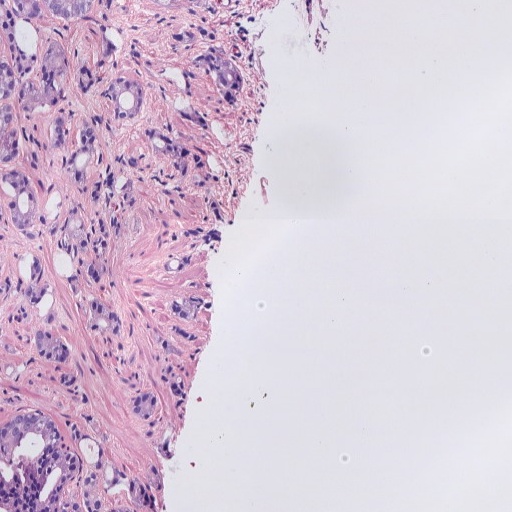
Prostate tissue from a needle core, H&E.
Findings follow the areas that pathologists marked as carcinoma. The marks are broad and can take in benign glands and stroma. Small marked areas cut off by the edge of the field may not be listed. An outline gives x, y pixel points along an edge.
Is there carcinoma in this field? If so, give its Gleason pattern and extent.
Yes: adenocarcinoma, Gleason pattern 3.
Pattern 3 in about 65% of the tissue.
Pattern 3:
(0, 0) (0, 341) (9, 312) (24, 306) (27, 352) (53, 380) (60, 406) (80, 403) (82, 373) (56, 324) (62, 296) (121, 381) (129, 415) (163, 468) (170, 434) (156, 386) (176, 415) (186, 409) (190, 387) (160, 348) (165, 339) (196, 351) (202, 337) (179, 323) (204, 309) (208, 292) (196, 278) (173, 302) (137, 316) (145, 351) (133, 353) (131, 318) (112, 295) (109, 248) (135, 241) (147, 199) (141, 167) (114, 163) (115, 142) (136, 126) (187, 195) (198, 224) (160, 273) (190, 273) (229, 228) (234, 193) (225, 164) (202, 146) (216, 126) (202, 101) (213, 90) (237, 102) (247, 86) (233, 59) (219, 48) (205, 50) (218, 35) (199, 23) (260, 11) (273, 0)